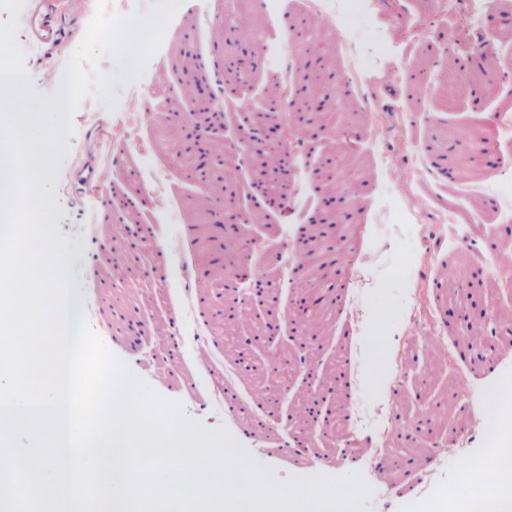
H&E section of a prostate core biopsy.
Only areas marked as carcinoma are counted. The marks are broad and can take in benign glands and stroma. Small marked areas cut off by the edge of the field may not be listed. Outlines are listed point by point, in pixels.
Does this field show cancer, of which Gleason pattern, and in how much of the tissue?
No carcinoma. Benign prostate.